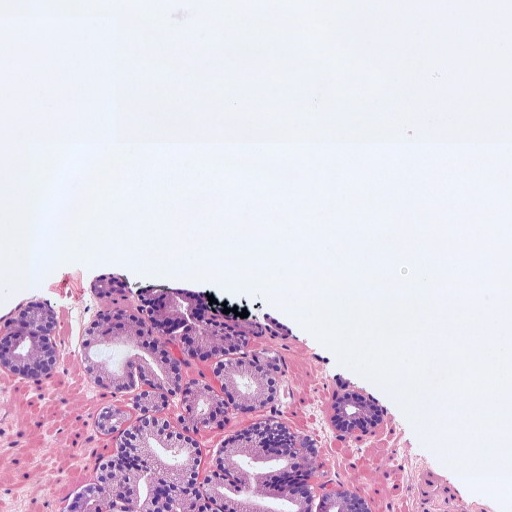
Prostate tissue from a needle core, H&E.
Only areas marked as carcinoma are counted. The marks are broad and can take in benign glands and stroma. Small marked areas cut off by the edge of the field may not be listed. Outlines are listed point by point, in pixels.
Diagnosis: adenocarcinoma of the prostate
Gleason pattern 3: about 80% of the tissue
Pattern 3:
0,316 0,373 53,396 83,381 95,392 79,468 45,511 372,511 350,468 395,435 380,402 316,361 288,324 130,278